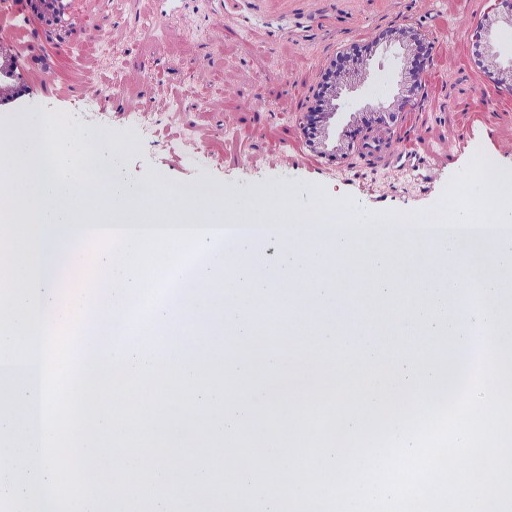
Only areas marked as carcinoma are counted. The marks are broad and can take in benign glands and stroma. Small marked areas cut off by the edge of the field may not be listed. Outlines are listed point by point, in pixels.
Prostate needle biopsy, H&E, 10×.
Adenocarcinoma, Gleason pattern 3 in about 5% of the tissue.
Pattern 3:
480,0 463,30 461,63 481,97 511,116 511,55 504,55 494,44 495,28 511,30 511,0